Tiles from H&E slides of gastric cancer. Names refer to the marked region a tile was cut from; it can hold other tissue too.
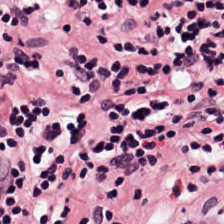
Lymphocyte aggregate.
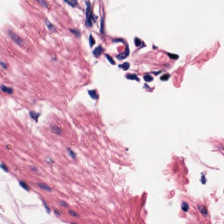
Muscle.
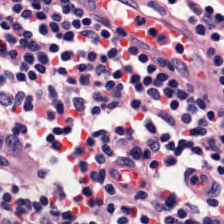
Lymphocyte aggregate.
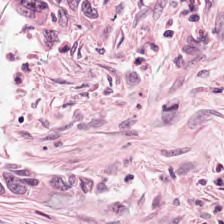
Stroma.